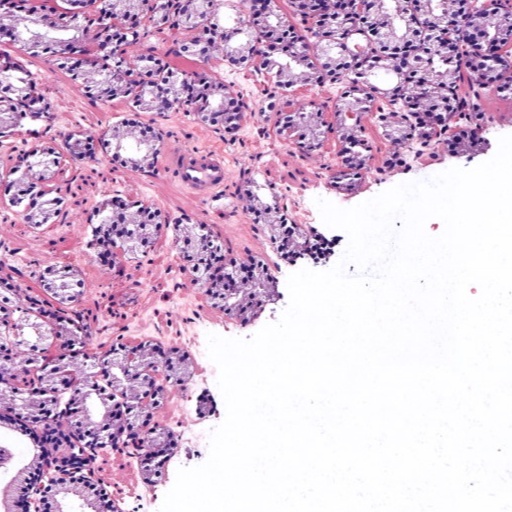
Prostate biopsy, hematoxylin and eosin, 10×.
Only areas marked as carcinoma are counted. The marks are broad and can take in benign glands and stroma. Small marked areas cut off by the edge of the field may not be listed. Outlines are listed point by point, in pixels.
Prostatic adenocarcinoma, Gleason pattern 4 in about 90% of the tissue.
No cribriform glands.
Pattern 4:
511,0 0,0 0,395 137,511 137,448 308,192 490,111